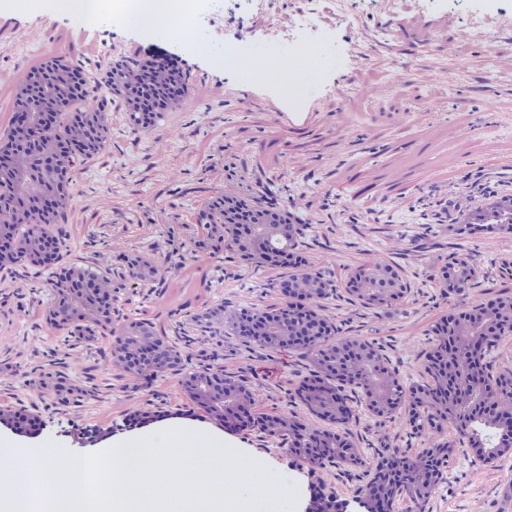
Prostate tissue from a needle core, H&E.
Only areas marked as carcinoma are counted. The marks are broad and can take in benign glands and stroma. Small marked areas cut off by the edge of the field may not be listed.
Adenocarcinoma, Gleason pattern 4 in about 50% and pattern 3 in about 10% of the tissue.
Cribriform pattern: absent.